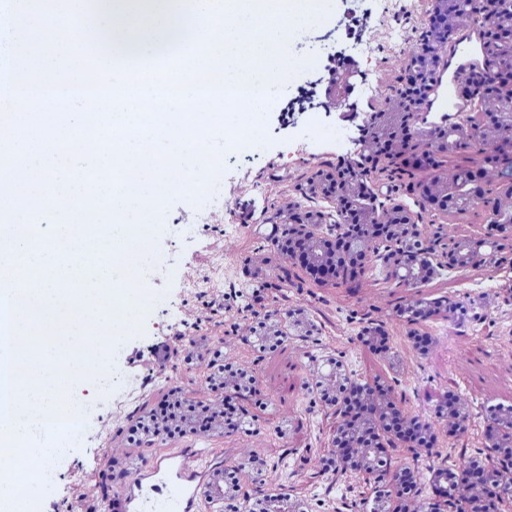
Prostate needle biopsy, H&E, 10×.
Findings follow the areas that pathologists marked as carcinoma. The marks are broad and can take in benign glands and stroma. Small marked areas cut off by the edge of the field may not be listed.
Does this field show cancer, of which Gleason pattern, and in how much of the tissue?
Yes: adenocarcinoma, Gleason pattern 4.
Pattern 4 in nearly all of the tissue.